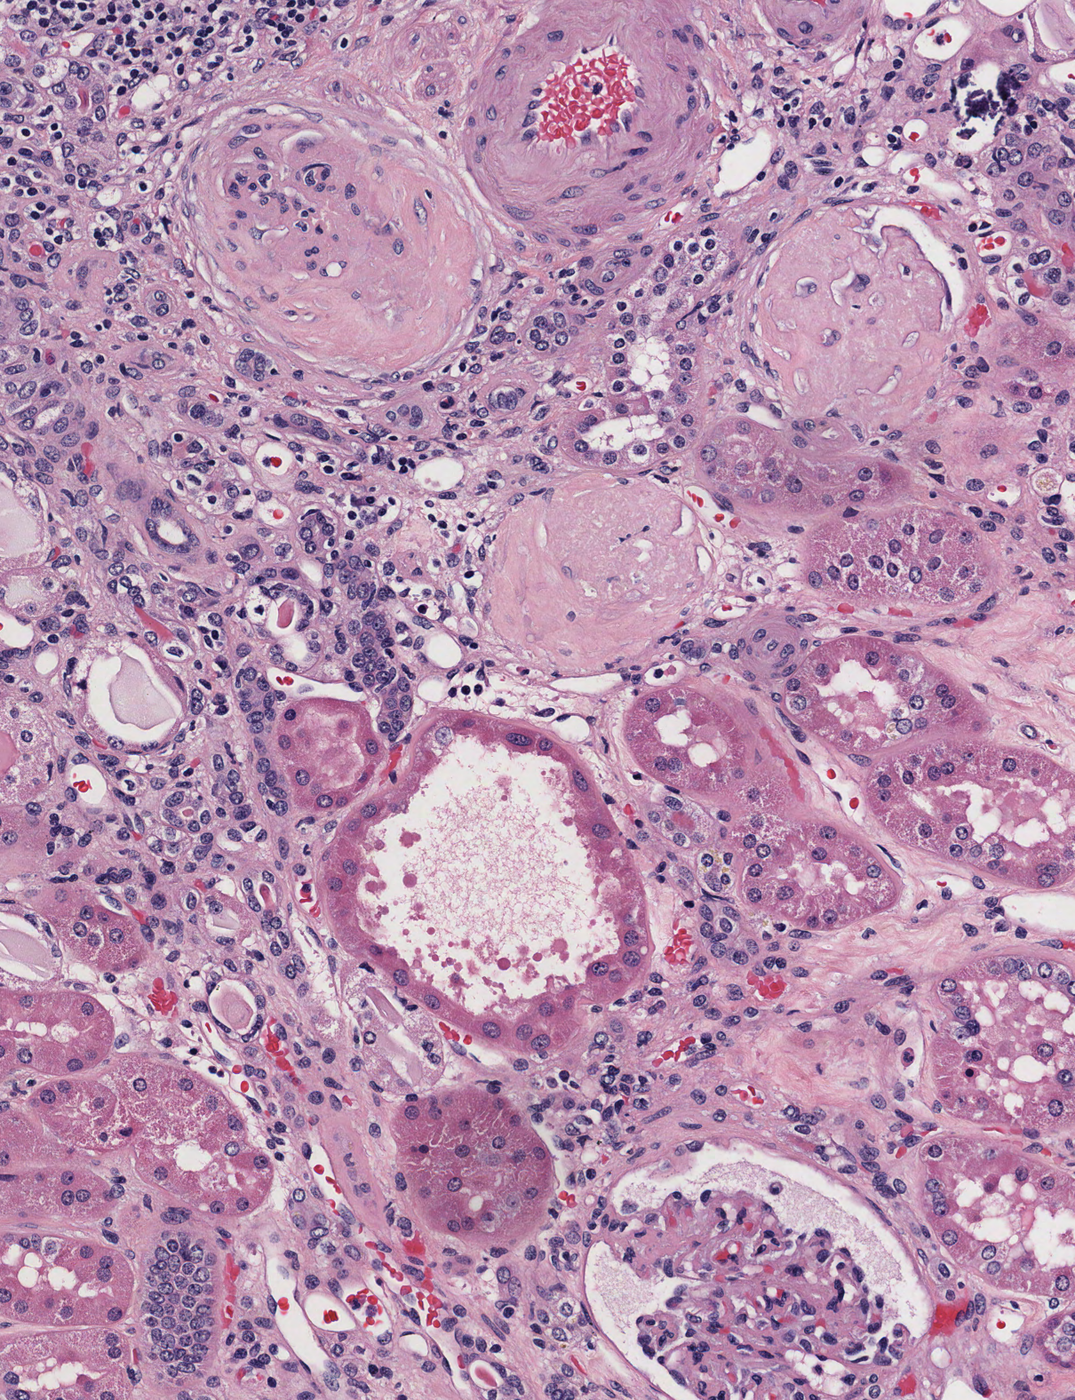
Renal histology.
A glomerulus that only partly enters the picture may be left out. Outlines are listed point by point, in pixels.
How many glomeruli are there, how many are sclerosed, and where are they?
4 glomeruli: 1 normal and 3 sclerosed.
Sclerosed:
- 231,108 180,192 189,248 247,338 336,389 441,368 494,285 468,187 401,116 293,88
- 590,469 499,520 478,612 521,665 613,676 689,635 723,550 706,511 668,478
- 849,194 805,207 765,251 748,337 784,420 884,440 918,420 957,372 980,282 960,233 931,207
Normal:
- 585,1218 582,1311 661,1399 899,1399 917,1387 945,1318 914,1245 882,1202 840,1170 745,1134 647,1156 622,1170 (cut by the edge)